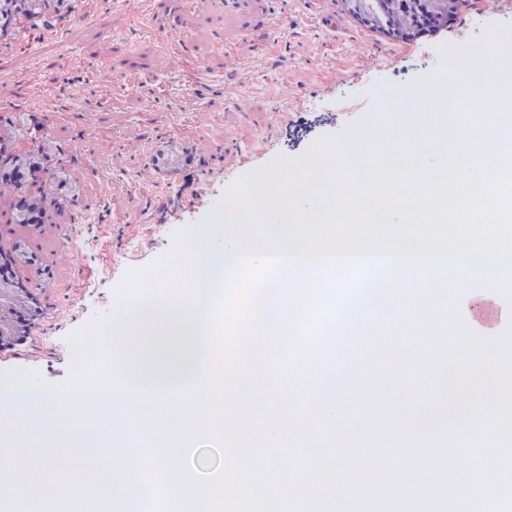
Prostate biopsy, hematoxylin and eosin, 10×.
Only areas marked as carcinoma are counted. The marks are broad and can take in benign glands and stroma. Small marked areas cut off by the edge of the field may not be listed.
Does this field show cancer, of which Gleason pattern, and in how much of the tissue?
Yes: prostatic adenocarcinoma, Gleason pattern 4.
Pattern 4 in about 20% of the tissue.